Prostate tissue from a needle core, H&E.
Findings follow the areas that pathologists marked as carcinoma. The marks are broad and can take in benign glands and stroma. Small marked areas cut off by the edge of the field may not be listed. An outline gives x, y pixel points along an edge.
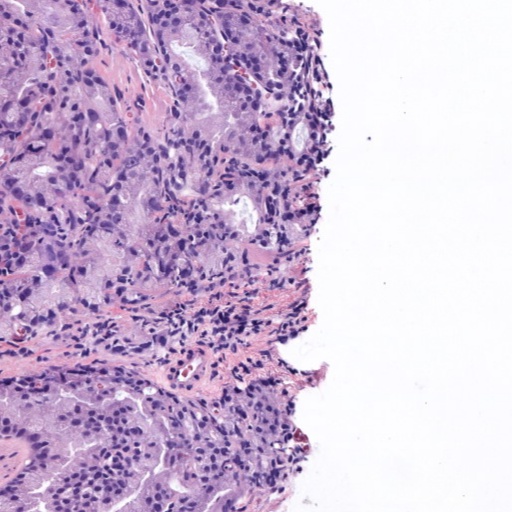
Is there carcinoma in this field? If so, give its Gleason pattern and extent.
Yes: prostatic adenocarcinoma, Gleason pattern 4.
Pattern 4 in nearly all of the tissue.
Cribriform pattern: absent.
Pattern 4:
0,0 0,511 283,511 321,79 259,1